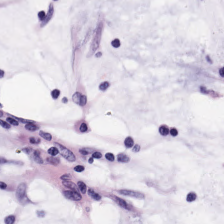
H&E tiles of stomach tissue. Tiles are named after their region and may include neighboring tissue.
Mucin.
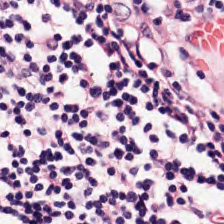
Lymphocyte aggregate.
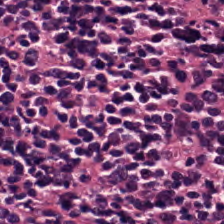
Lymphocyte aggregate.
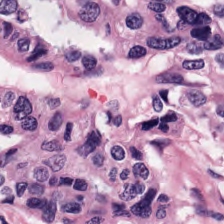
Tumor epithelium.
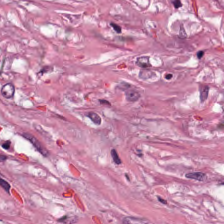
Stroma.
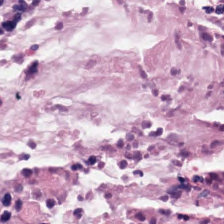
Debris.
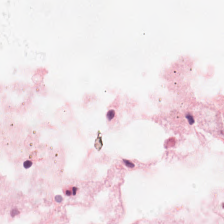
Mucin.
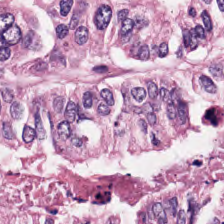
Tumor epithelium.